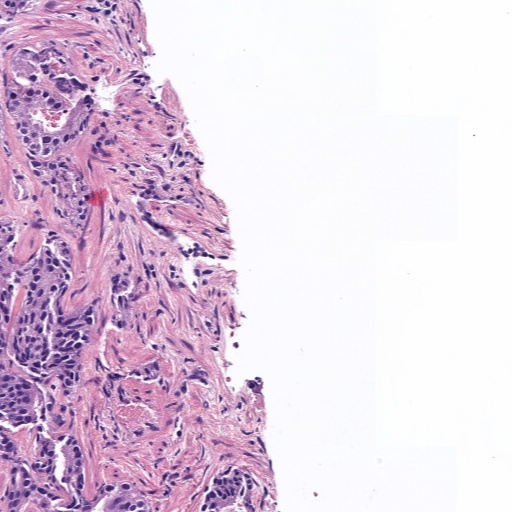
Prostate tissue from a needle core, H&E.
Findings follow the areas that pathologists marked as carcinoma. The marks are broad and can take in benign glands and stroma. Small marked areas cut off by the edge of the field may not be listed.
Adenocarcinoma, Gleason pattern 4 in about 45% of the tissue.